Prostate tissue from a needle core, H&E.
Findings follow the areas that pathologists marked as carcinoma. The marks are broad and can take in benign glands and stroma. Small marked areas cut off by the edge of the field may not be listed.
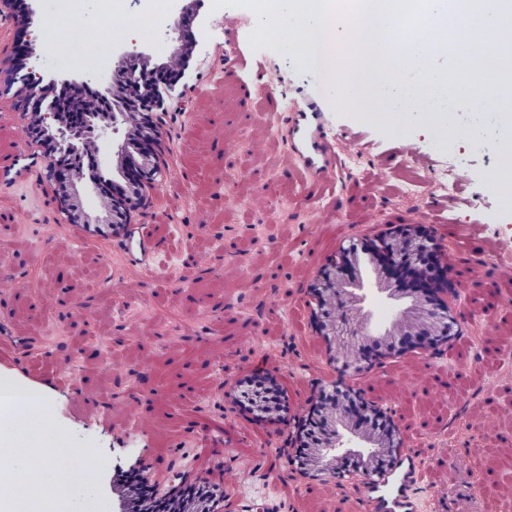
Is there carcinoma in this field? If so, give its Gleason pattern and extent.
No carcinoma. Benign prostate.